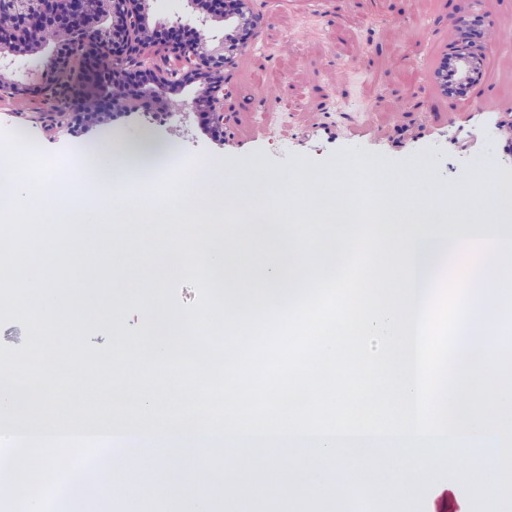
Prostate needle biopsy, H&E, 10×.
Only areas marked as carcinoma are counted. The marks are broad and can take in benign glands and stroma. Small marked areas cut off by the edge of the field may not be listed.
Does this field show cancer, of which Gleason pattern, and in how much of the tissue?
No carcinoma. Benign prostate.